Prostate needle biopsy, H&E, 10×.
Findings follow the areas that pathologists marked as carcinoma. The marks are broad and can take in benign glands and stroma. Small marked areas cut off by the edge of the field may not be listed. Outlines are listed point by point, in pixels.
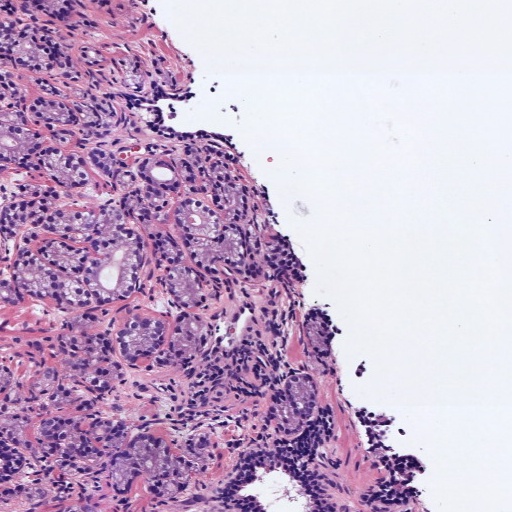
Adenocarcinoma of the prostate, Gleason pattern 4 in about 10% of the tissue.
Pattern 4:
0,177 0,322 110,312 150,283 152,242 111,201 91,190